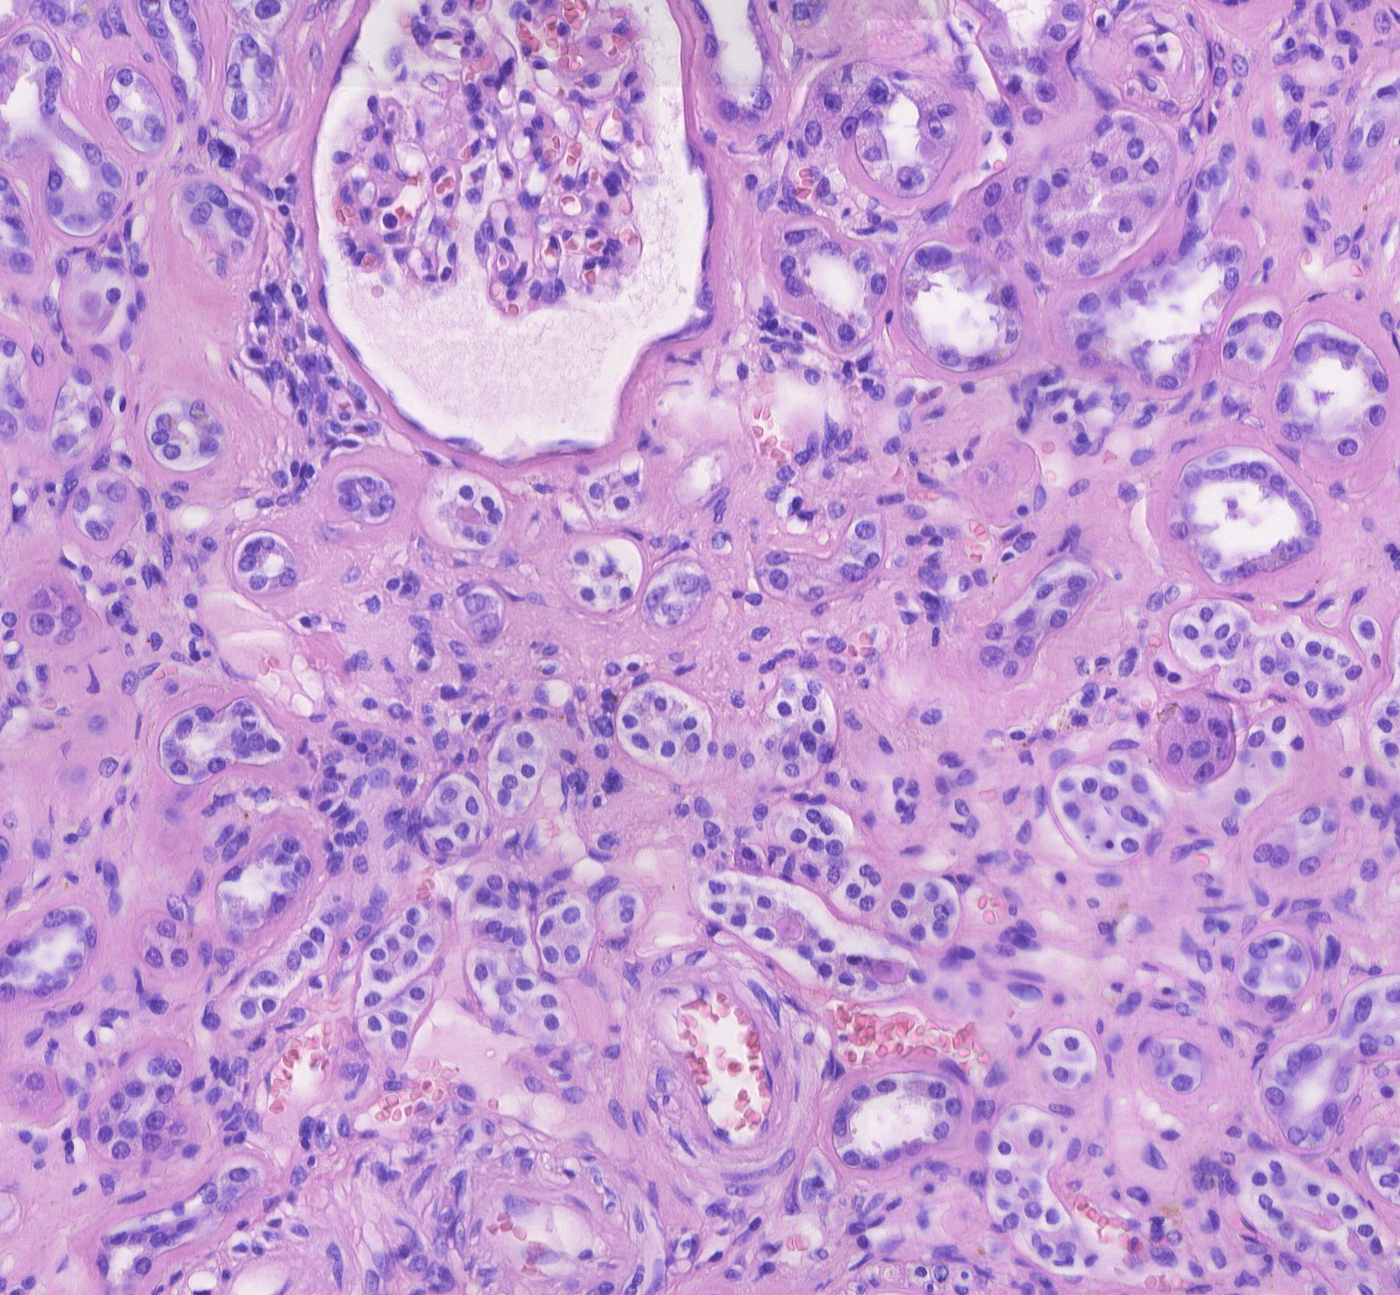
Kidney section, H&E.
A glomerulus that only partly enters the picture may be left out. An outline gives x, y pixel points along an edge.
One normal glomerulus.
Normal:
- 370,0 300,146 292,248 373,414 451,468 544,489 626,438 726,277 658,0 (cut by the edge)